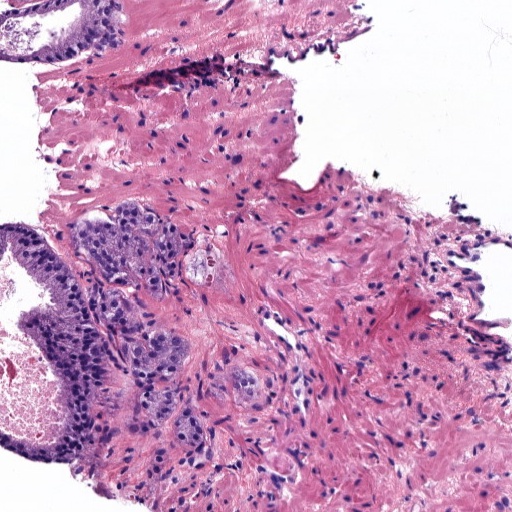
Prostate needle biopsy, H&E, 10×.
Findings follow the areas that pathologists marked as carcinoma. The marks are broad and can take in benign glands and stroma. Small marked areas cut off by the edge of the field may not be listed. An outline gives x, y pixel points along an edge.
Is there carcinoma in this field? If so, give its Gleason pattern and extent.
Yes: adenocarcinoma, Gleason pattern 4.
Pattern 4 in about 10% of the tissue.
Pattern 4:
121,198 109,209 111,222 96,218 76,220 73,242 104,282 97,301 102,328 124,340 121,351 136,384 128,434 142,438 164,428 173,443 188,452 205,441 206,411 220,403 231,407 248,405 258,393 259,376 243,366 231,366 222,376 212,369 191,384 176,382 192,355 191,344 186,335 169,326 147,328 132,293 140,292 151,302 160,302 168,286 178,279 179,259 188,253 193,239 176,223 163,219 139,200